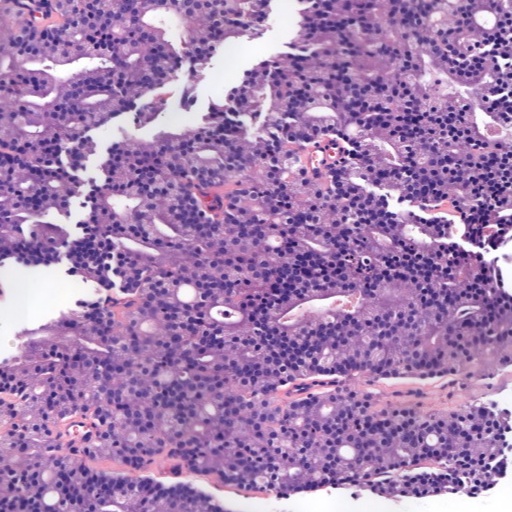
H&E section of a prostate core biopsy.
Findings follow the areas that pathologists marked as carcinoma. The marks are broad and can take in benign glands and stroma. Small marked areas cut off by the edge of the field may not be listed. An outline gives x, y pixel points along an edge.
Adenocarcinoma, Gleason pattern 4 in about 65% of the tissue.
There is a cribriform component.
Pattern 4:
(511, 305) (477, 253) (407, 243) (383, 200) (347, 172) (313, 176) (295, 144) (254, 146) (239, 123) (155, 140) (113, 162) (96, 195) (100, 226) (77, 260) (108, 285) (120, 251) (127, 279) (157, 294) (129, 307) (115, 335) (102, 334) (113, 350) (106, 360) (44, 339) (0, 363) (0, 443) (34, 453) (0, 452) (0, 511) (221, 511) (191, 490) (98, 476) (55, 454) (65, 423) (86, 415) (99, 421) (85, 446) (94, 464) (140, 469) (170, 458) (254, 490) (482, 450) (500, 429) (485, 410) (375, 414) (348, 389) (299, 402) (252, 396) (308, 374) (415, 376) (489, 362) (511, 346)
(255, 0) (0, 0) (0, 265) (67, 186) (71, 139) (170, 62) (244, 30)